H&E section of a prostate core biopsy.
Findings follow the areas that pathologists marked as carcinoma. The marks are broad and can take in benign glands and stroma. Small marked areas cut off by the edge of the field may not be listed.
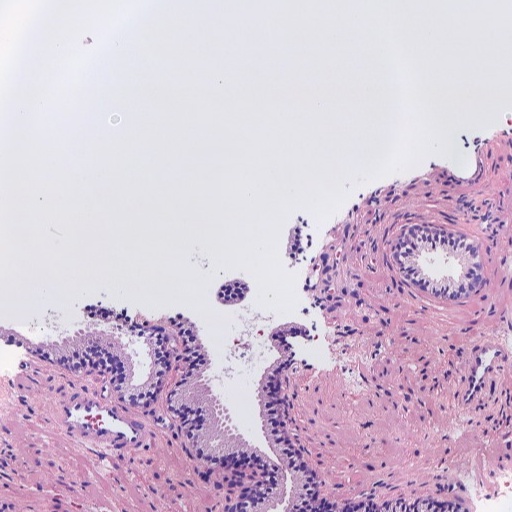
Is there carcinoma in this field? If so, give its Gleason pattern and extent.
Benign prostatic tissue; no carcinoma.